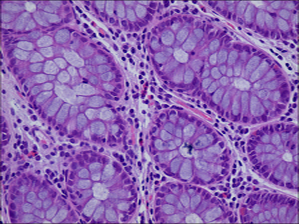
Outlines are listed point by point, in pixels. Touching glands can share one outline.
Colorectal biopsy, H&E, 400×.
Crypts:
0,0 0,47 28,101 61,135 120,141 114,105 123,78 107,52 68,25 68,0
8,182 6,201 11,223 80,223 60,193 45,182 19,172
81,152 69,166 67,189 89,223 122,223 136,206 136,188 131,177 105,155
91,1 91,5 115,28 136,31 151,18 156,8 156,0
151,30 154,68 171,86 230,120 260,123 284,113 288,77 258,47 187,14 174,13
161,114 150,132 151,153 159,168 200,184 219,179 226,170 229,149 212,126 186,110 170,109
154,199 154,218 158,223 232,223 231,212 200,187 170,182 160,188
209,0 219,15 264,36 298,38 298,0
246,202 248,211 245,223 298,223 297,199 281,194 253,194
255,131 248,143 248,155 254,166 274,183 298,189 298,126 277,123
Findings: benign colorectal glands without dysplasia.